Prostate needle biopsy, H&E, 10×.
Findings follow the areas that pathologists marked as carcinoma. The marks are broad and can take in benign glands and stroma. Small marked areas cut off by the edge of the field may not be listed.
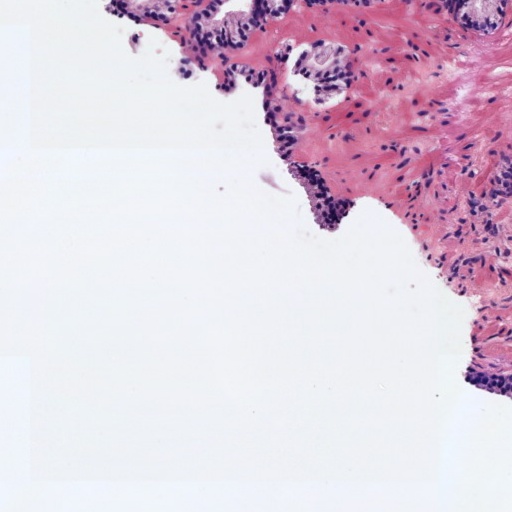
No carcinoma. Benign prostate.